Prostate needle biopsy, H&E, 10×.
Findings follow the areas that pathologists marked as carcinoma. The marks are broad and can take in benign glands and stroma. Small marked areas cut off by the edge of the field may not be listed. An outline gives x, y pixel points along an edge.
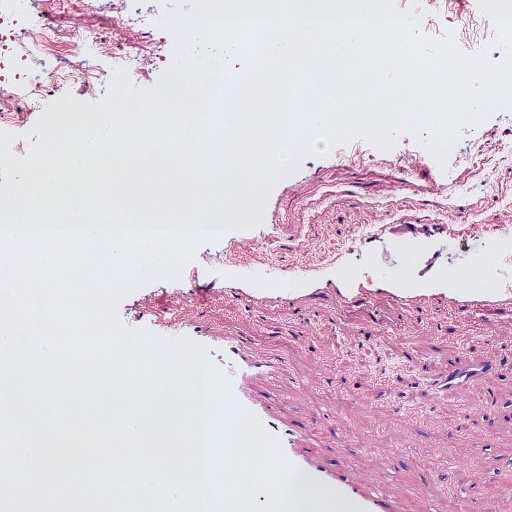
No carcinoma. Benign prostate.